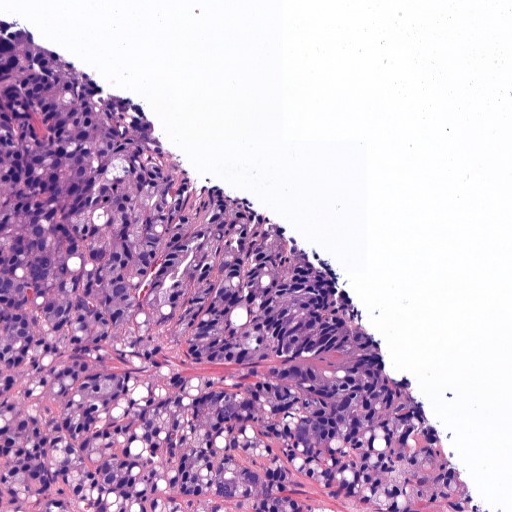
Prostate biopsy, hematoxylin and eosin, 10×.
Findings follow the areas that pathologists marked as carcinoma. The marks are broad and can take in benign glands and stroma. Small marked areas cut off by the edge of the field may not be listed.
Adenocarcinoma of the prostate, Gleason pattern 5 in about 10% of the tissue.